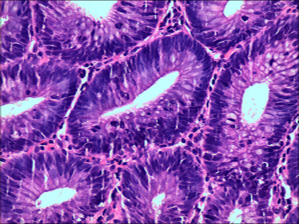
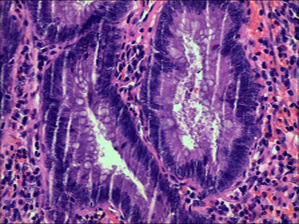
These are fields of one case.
H&E section of a colorectal biopsy at high power.
The findings are those of low-grade intraepithelial neoplasia.